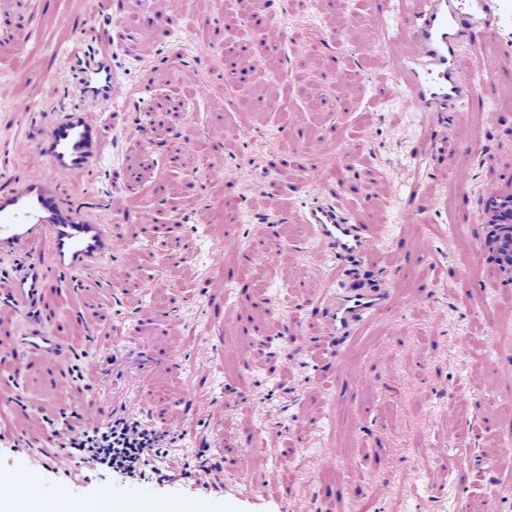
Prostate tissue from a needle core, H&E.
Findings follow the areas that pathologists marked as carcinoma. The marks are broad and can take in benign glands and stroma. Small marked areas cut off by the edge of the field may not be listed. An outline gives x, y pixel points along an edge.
Benign prostatic tissue; no carcinoma.